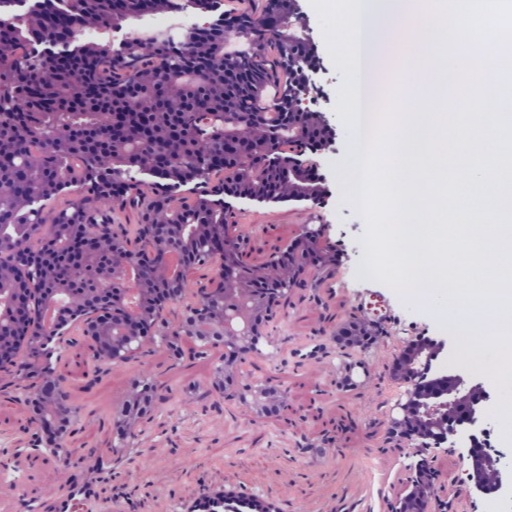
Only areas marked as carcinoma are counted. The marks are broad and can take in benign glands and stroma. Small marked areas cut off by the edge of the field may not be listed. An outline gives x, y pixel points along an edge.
H&E section of a prostate core biopsy.
Adenocarcinoma of the prostate, Gleason pattern 4 in about 75% of the tissue.
No cribriform glands.
Pattern 4:
0,0 0,403 25,403 46,457 79,403 124,371 104,457 134,448 170,406 250,413 262,433 283,433 292,380 325,371 331,341 343,350 336,397 373,382 401,390 420,452 391,511 429,511 437,460 487,497 501,491 476,408 435,371 439,349 351,285 325,229 327,71 295,13 270,0